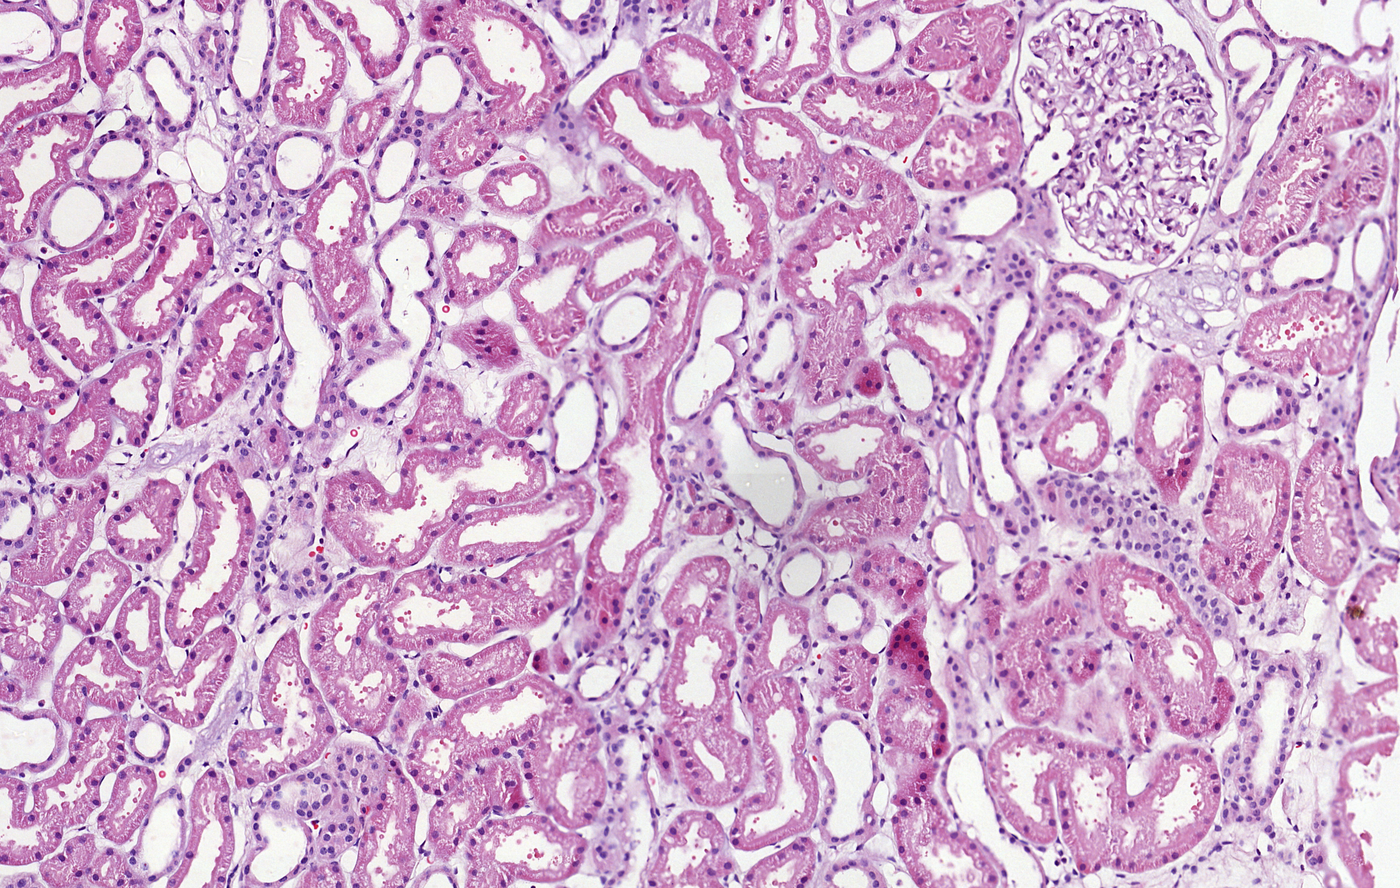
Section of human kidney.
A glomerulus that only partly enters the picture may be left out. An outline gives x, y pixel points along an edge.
One non-sclerosed glomerulus.
Non-sclerosed:
- (1035, 0) (1015, 36) (1012, 116) (1029, 181) (1055, 210) (1055, 249) (1115, 286) (1181, 269) (1232, 141) (1214, 43) (1181, 0) (cut by the edge)